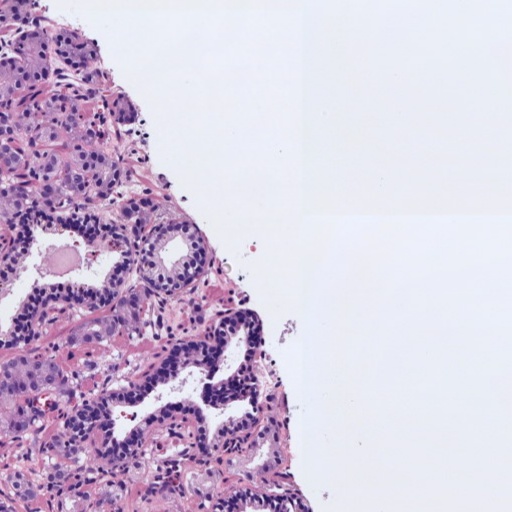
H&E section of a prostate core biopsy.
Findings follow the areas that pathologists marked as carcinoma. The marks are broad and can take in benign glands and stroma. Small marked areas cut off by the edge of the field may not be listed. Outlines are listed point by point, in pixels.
Diagnosis: adenocarcinoma
Gleason pattern 4: about 45% of the tissue
Pattern 4:
(0, 361) (0, 511) (206, 511) (186, 482) (123, 468) (87, 435) (84, 403) (115, 349) (109, 330) (78, 327) (40, 356)
(0, 0) (0, 235) (45, 201) (134, 234) (194, 221) (190, 198) (155, 168) (144, 109) (100, 40) (52, 16) (51, 0)